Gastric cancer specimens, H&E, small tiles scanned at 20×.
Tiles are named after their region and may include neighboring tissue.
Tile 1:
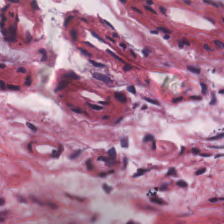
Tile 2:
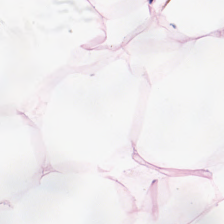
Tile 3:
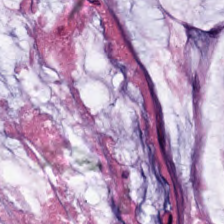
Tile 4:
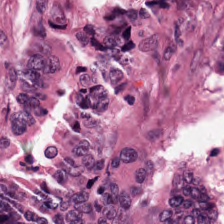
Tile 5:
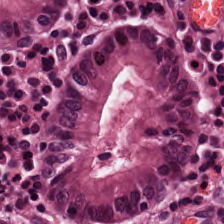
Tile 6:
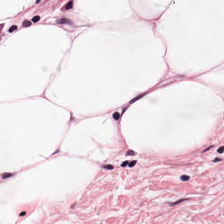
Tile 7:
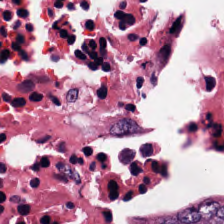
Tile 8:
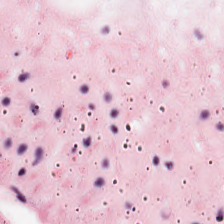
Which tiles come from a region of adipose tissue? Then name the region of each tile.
Tiles 2 and 6.
Tile 1: stroma.
Tile 2: adipose tissue.
Tile 3: mucus.
Tile 4: tumor epithelium.
Tile 5: normal mucosa.
Tile 6: adipose tissue.
Tile 7: debris.
Tile 8: debris.